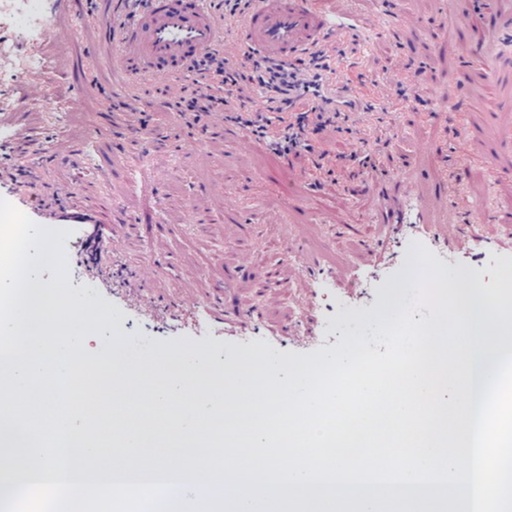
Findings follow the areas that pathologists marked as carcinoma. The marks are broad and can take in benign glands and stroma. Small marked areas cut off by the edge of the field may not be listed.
H&E section of a prostate core biopsy.
No carcinoma. Benign prostate.